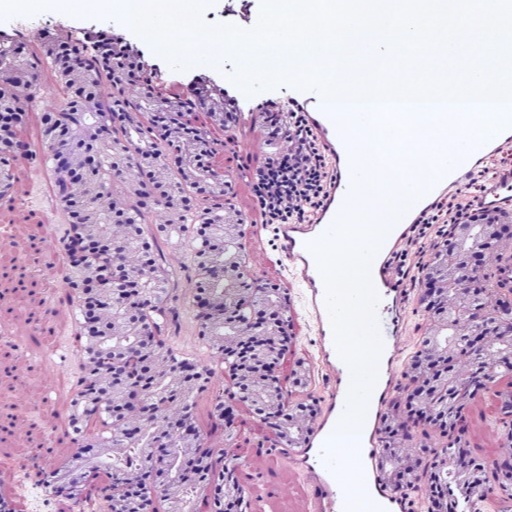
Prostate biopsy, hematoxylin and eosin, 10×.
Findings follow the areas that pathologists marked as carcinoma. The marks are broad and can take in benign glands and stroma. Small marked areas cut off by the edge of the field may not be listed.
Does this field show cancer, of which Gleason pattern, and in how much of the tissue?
Yes: adenocarcinoma, Gleason pattern 4.
Pattern 4 in about 65% of the tissue.
No cribriform glands.